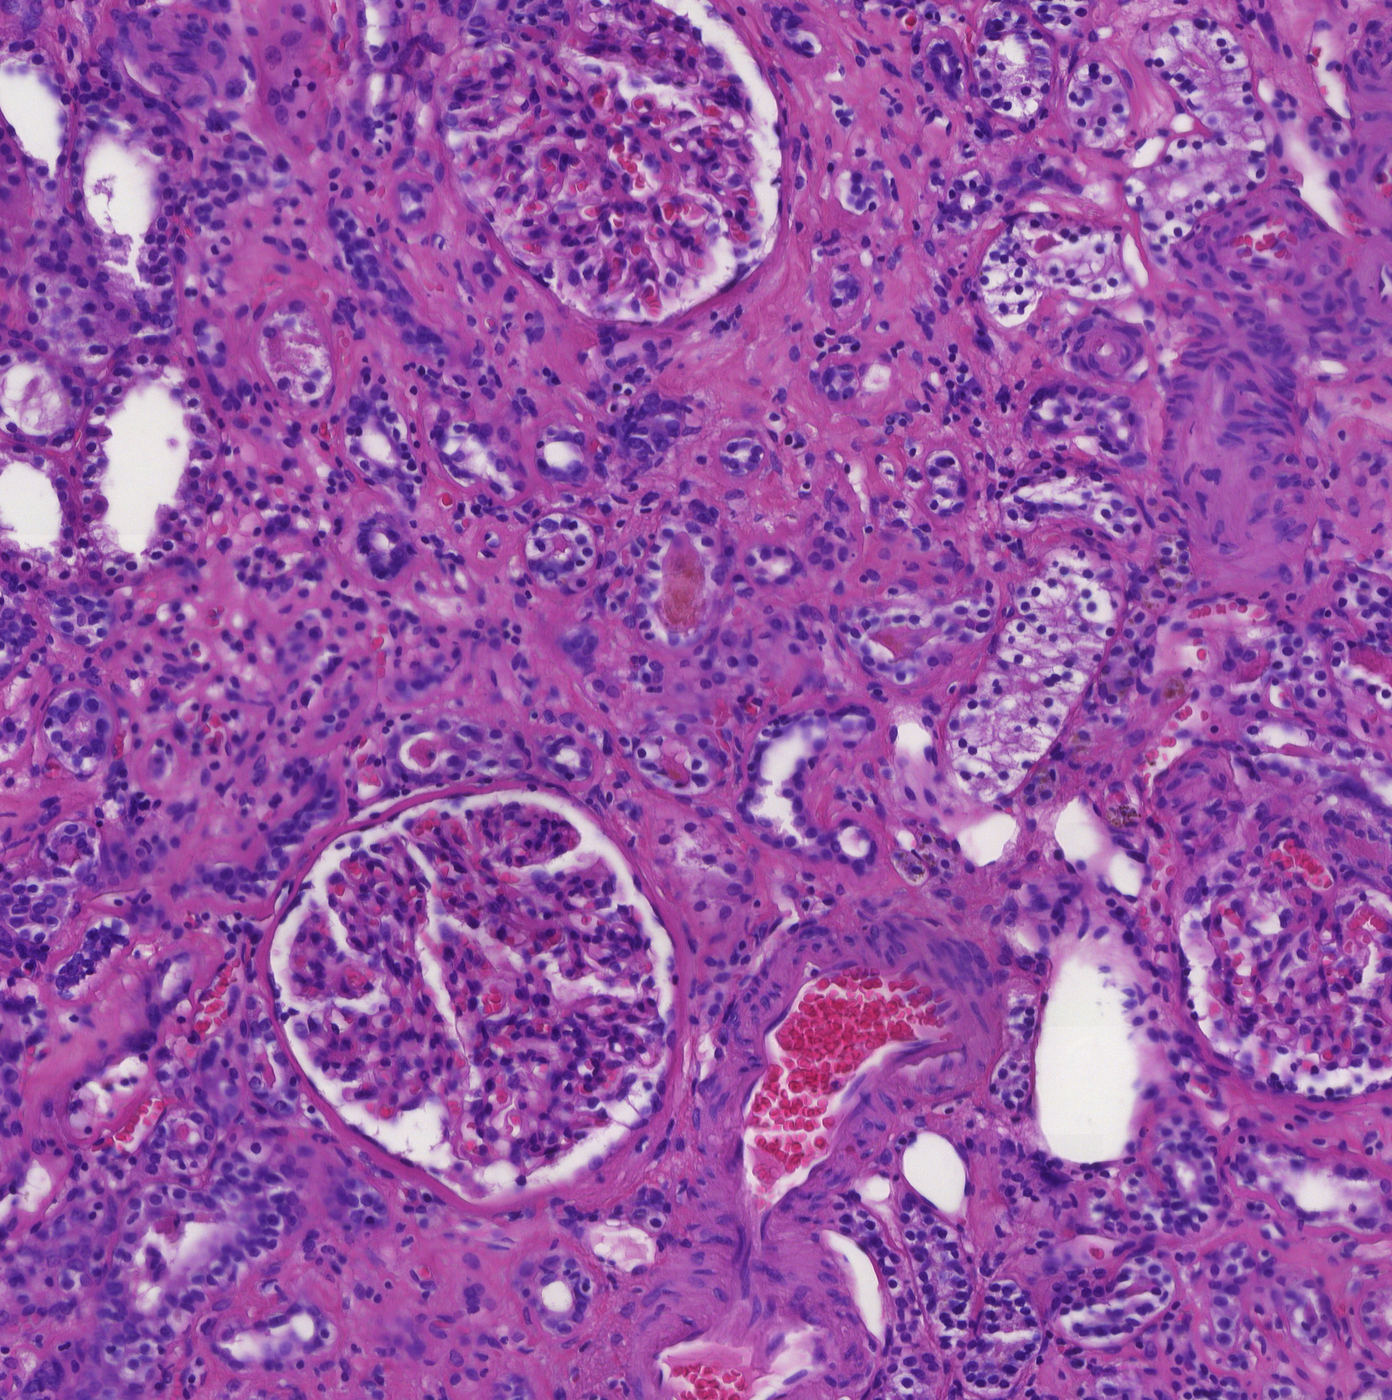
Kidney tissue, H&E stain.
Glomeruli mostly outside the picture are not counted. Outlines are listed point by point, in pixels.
3 glomeruli, none sclerotic.
Non-sclerosed:
- 541,787 402,799 328,833 283,875 264,940 261,1008 317,1112 397,1173 479,1198 560,1192 642,1156 687,1055 688,983 663,896 584,807
- 584,0 565,22 455,62 437,98 440,142 479,229 569,316 625,337 663,335 755,291 781,258 800,205 784,91 758,45 708,0 (cut by the edge)
- 1241,860 1180,922 1189,996 1205,1045 1218,1061 1278,1089 1346,1094 1390,1085 1391,887 1293,852 1264,851 (cut by the edge)